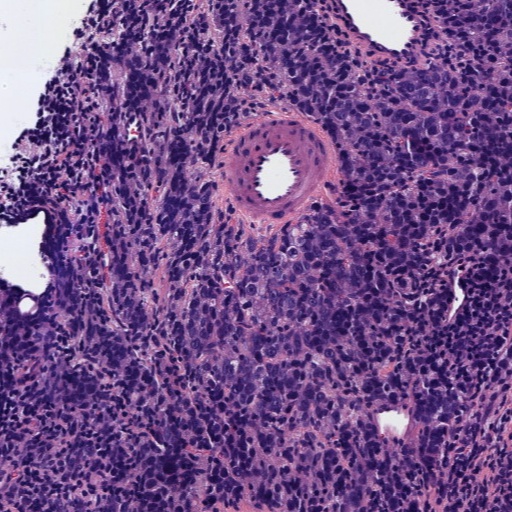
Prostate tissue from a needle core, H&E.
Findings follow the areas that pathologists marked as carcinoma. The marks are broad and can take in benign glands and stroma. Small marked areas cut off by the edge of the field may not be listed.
Diagnosis: adenocarcinoma of the prostate
Gleason pattern 5: about 80% of the tissue